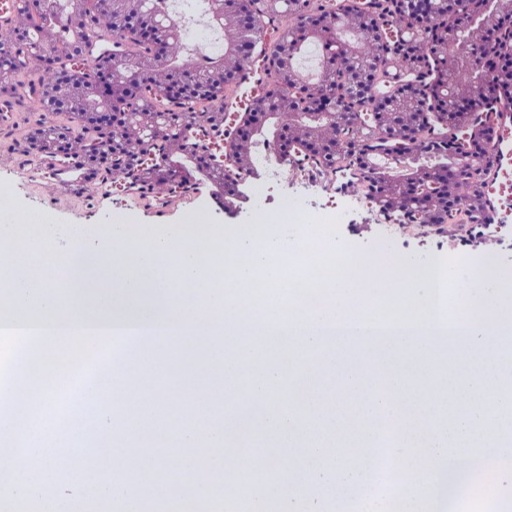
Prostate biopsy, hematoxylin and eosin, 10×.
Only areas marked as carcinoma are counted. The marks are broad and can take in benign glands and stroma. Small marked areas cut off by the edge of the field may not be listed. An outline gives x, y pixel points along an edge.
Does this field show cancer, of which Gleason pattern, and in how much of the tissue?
Yes: prostatic adenocarcinoma, Gleason pattern 4.
Pattern 4 in nearly all of the tissue.
No cribriform glands.
Pattern 4:
0,0 0,176 21,191 238,211 254,147 281,142 310,187 386,227 495,231 511,0